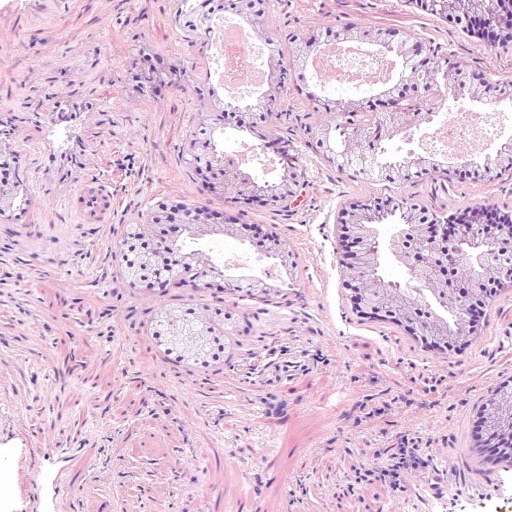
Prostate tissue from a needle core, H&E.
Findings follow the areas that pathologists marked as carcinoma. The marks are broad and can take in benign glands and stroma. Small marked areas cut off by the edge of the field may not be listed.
Diagnosis: adenocarcinoma
Gleason pattern 3: about 30% of the tissue